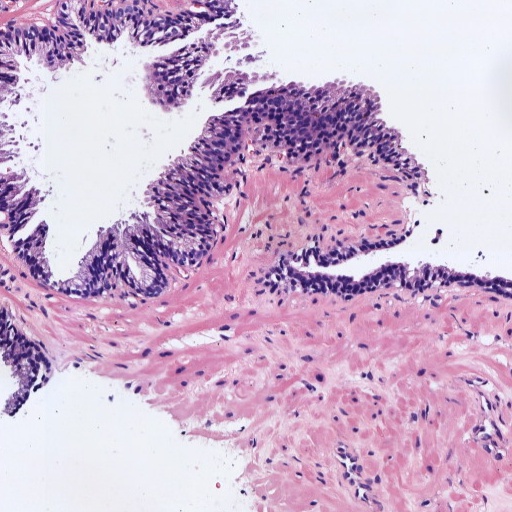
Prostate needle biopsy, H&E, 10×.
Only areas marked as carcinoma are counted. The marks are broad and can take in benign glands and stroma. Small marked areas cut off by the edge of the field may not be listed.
Benign prostatic tissue; no carcinoma.